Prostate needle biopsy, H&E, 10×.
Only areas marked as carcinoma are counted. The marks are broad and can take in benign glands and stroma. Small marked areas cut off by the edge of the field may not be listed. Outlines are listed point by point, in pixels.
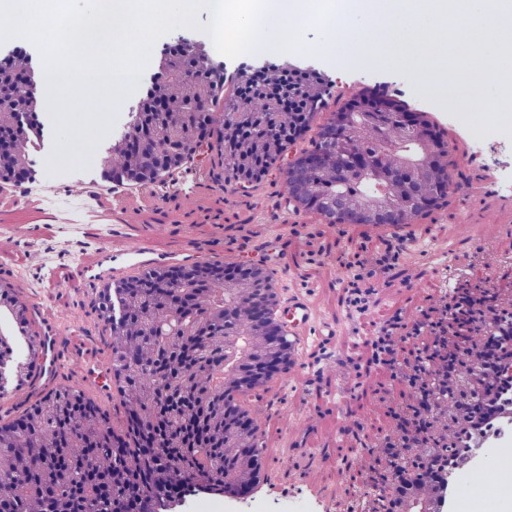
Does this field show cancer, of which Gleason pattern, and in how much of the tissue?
Yes: adenocarcinoma of the prostate, Gleason patterns 4 and 3.
Pattern 4 in about 45% and pattern 3 in under 5% of the tissue.
Cribriform glands are present.
Pattern 4:
1,268 0,312 6,313 6,322 0,323 0,410 28,391 44,362 43,339 35,316
258,268 190,258 103,283 96,304 118,342 127,421 116,433 92,397 61,391 0,426 0,511 162,511 199,495 251,497 265,460 237,399 295,360
6,56 0,60 0,185 17,187 29,183 25,144 34,127 39,99 27,56
175,43 150,82 134,129 107,164 109,178 120,185 150,183 198,152 215,172 224,197 254,191 307,133 325,94 336,87 298,70 242,68 223,82 222,68 210,56
284,173 292,204 375,231 410,226 444,212 457,187 458,164 433,124 399,99 360,93 329,112 310,148
Pattern 3:
386,511 439,511 446,480 434,472 406,472 398,480